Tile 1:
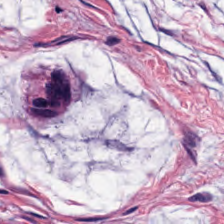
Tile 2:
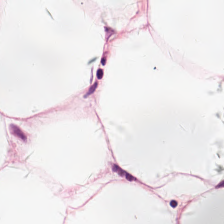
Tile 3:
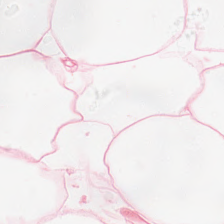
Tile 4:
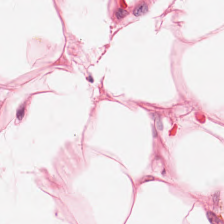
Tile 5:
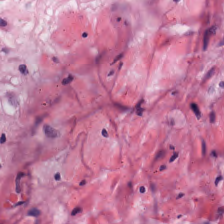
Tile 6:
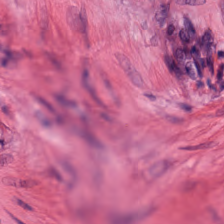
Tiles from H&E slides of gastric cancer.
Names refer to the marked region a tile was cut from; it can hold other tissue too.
Tile 1: mucin.
Tile 2: adipose tissue.
Tile 3: adipose tissue.
Tile 4: adipose tissue.
Tile 5: stroma.
Tile 6: smooth muscle.